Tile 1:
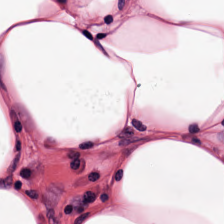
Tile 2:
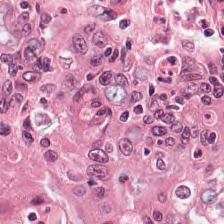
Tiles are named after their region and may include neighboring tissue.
Stomach tissue of gastric cancer patients, hematoxylin and eosin.
Tile 1: adipose tissue.
Tile 2: tumor epithelium.